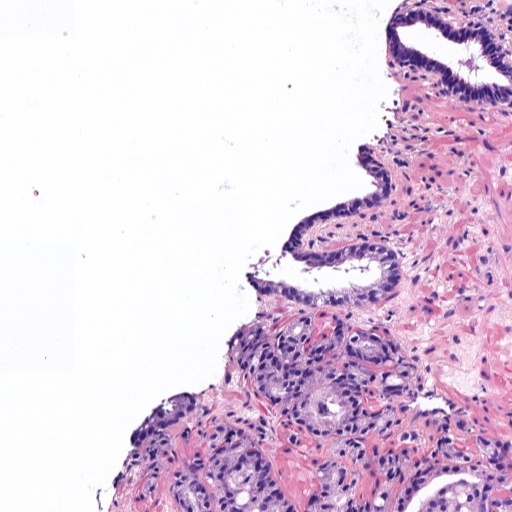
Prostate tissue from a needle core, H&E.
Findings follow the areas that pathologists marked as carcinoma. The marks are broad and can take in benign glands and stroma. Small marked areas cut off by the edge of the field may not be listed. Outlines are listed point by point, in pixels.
Adenocarcinoma, Gleason pattern 4 in about 35% of the tissue.
No cribriform glands.
Pattern 4:
169,436 174,511 511,511 509,445 470,452 442,420 408,436 402,407 360,413 354,378 322,364 339,340 325,334 309,350 307,316 277,342 256,321 236,340 227,378